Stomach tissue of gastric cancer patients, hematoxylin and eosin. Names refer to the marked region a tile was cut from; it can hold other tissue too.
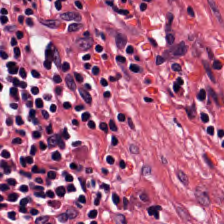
Lymphocyte aggregate.